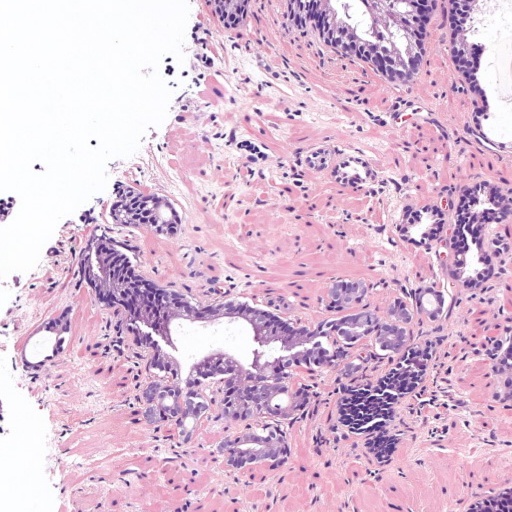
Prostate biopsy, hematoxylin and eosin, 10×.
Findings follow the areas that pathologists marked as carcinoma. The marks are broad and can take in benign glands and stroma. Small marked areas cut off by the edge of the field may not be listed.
Diagnosis: prostatic adenocarcinoma
Gleason pattern 3: about 10% of the tissue